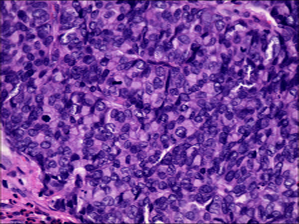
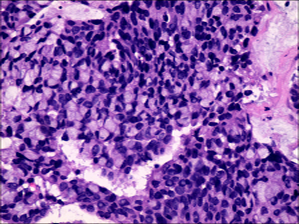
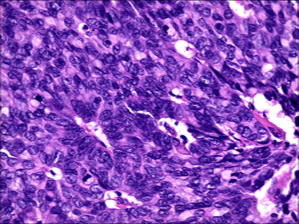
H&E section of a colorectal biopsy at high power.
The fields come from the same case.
Diagnosis: adenocarcinoma.